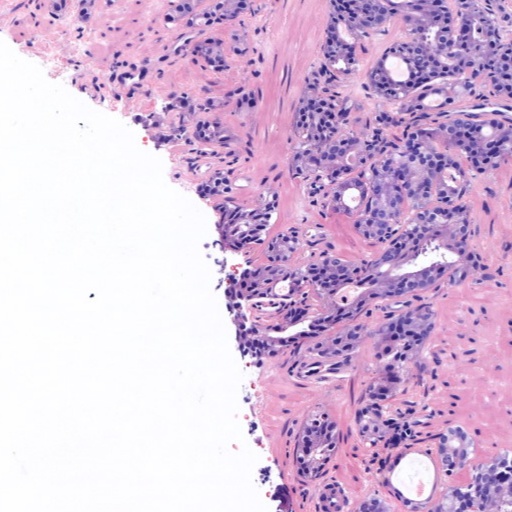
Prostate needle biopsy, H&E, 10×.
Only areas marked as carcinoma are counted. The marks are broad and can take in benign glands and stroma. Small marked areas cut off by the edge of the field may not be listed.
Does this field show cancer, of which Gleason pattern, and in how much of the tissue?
Yes: adenocarcinoma, Gleason pattern 4.
Pattern 4 in about 90% of the tissue.